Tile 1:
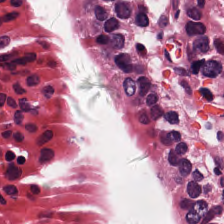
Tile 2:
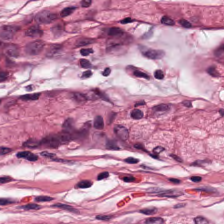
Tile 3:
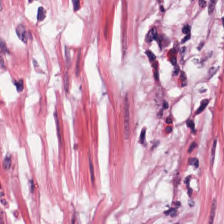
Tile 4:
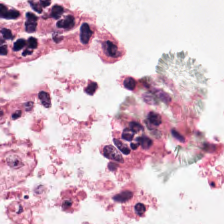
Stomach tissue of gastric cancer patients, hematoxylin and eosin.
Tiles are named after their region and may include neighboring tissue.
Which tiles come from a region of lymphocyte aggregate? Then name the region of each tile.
None of them.
Tile 1: tumor epithelium.
Tile 2: stroma.
Tile 3: smooth muscle.
Tile 4: debris.